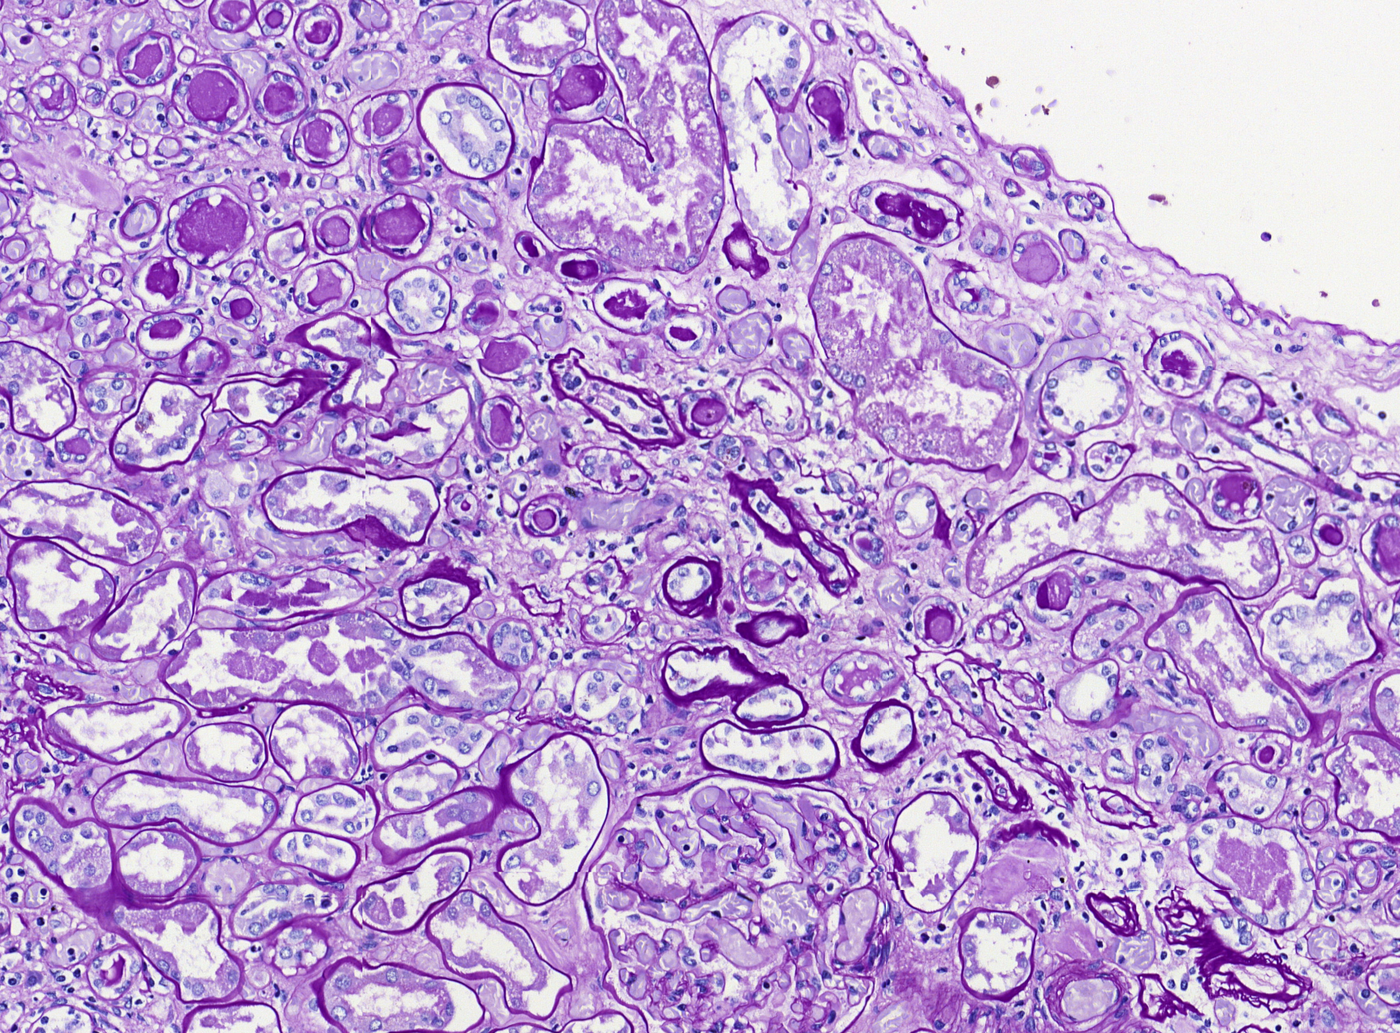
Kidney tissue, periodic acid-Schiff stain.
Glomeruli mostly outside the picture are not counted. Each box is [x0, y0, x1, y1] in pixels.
One non-sclerosed glomerulus.
Non-sclerosed:
- [585, 775, 890, 1032] (cut by the edge)